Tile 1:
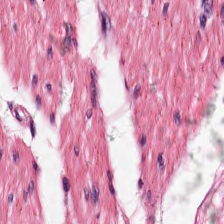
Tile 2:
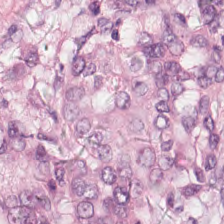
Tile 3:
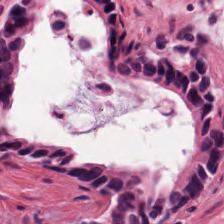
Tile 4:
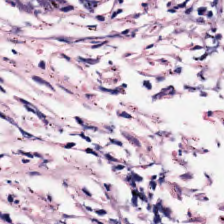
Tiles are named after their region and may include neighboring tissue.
Tiles from H&E slides of gastric cancer.
Tile 1: muscle.
Tile 2: tumor epithelium.
Tile 3: tumor epithelium.
Tile 4: stroma.